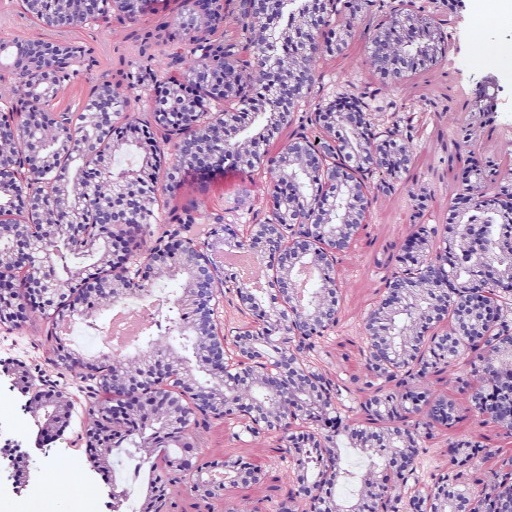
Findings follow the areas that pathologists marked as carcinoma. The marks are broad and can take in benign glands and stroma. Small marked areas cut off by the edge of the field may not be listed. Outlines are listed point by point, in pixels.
H&E section of a prostate core biopsy.
Diagnosis: adenocarcinoma of the prostate
Gleason pattern 4: about 15% of the tissue
Cribriform pattern: absent.
Pattern 4:
496,170 454,249 440,189 378,282 378,344 416,357 416,406 340,492 255,511 511,511 511,186